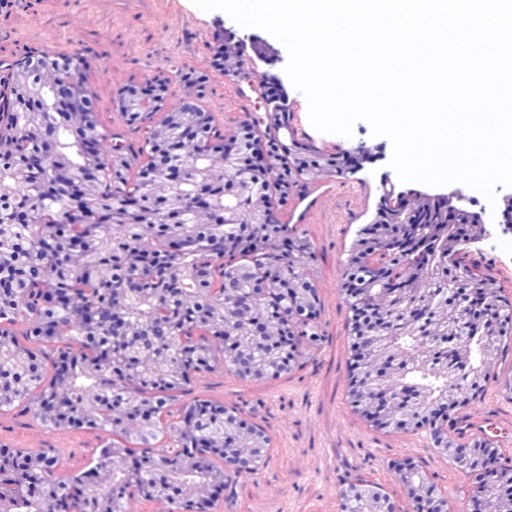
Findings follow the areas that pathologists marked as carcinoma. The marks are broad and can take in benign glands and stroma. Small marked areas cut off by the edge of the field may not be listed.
H&E section of a prostate core biopsy.
Diagnosis: adenocarcinoma of the prostate
Gleason pattern 4: about 50% of the tissue